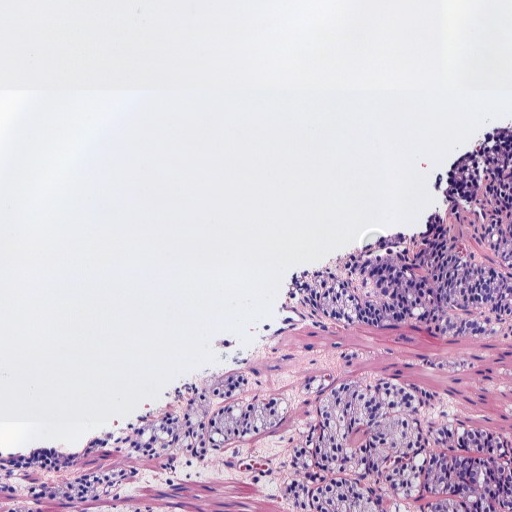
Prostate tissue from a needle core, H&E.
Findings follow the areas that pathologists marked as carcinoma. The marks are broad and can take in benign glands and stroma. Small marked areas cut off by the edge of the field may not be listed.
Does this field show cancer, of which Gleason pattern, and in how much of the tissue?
Yes: adenocarcinoma, Gleason pattern 4.
Pattern 4 in about 80% of the tissue.